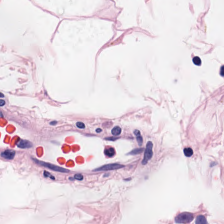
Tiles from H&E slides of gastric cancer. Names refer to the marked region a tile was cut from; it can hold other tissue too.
Region of adipose tissue.
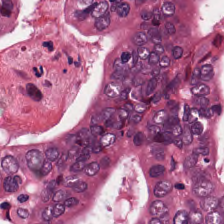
Region of tumor epithelium.
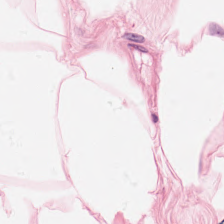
Region of adipose tissue.
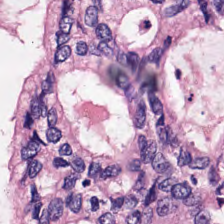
Region of tumor epithelium.
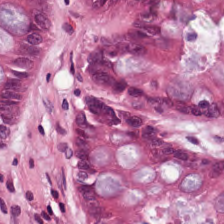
Region of normal gastric mucosa.
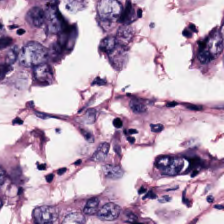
Region of tumor epithelium.